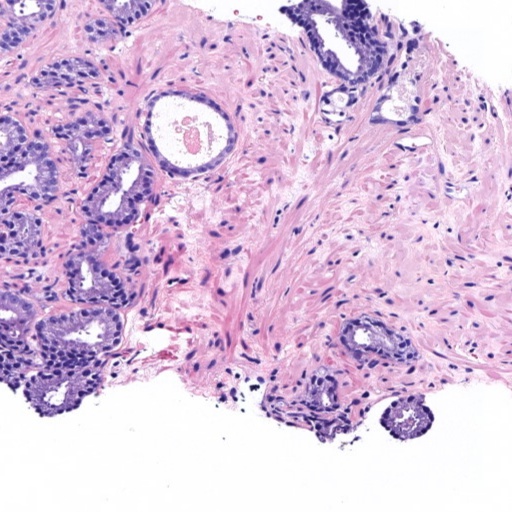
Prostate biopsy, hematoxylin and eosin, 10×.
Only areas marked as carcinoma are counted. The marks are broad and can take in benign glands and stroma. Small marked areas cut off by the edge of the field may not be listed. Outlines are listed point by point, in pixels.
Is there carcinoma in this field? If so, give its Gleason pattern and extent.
Yes: adenocarcinoma of the prostate, Gleason pattern 3.
Pattern 3 in about 30% of the tissue.
Pattern 3:
166,0 0,0 0,388 40,420 105,390 131,335 117,235 244,139 235,104 194,80 111,92 117,55